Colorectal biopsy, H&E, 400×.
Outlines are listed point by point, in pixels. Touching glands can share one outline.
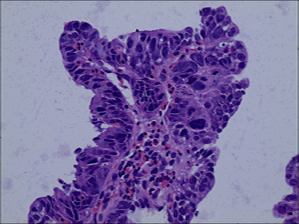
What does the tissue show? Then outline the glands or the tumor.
Colorectal adenocarcinoma.
Tumor:
223,7 203,8 200,29 136,30 111,41 85,22 66,24 63,64 94,92 90,120 99,133 95,146 75,151 76,178 36,199 28,223 135,223 127,212 165,208 168,223 196,215 214,182 217,134 248,84 234,78 247,55
298,156 292,158 286,168 286,181 293,191 274,205 274,214 286,223 298,223